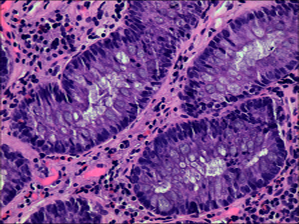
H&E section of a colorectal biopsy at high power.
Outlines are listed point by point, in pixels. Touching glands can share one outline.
The tissue shows benign colorectal glands without dysplasia.
Glands:
(5, 144) (0, 145) (0, 210) (19, 192) (31, 176) (27, 167) (27, 159) (19, 151) (10, 151)
(210, 0) (128, 0) (124, 27) (81, 47) (53, 87) (11, 110) (14, 134) (47, 153) (78, 156) (143, 110) (150, 82) (163, 76) (175, 43) (189, 36)
(107, 212) (97, 202) (92, 204) (71, 198) (41, 208) (24, 223) (99, 223) (100, 217)
(271, 99) (247, 100) (218, 120) (182, 123) (146, 142) (128, 176) (138, 200) (169, 215) (202, 212) (245, 194) (254, 196) (286, 155)
(298, 0) (276, 0) (271, 9) (229, 20) (229, 30) (216, 34) (187, 70) (178, 96) (189, 115) (217, 115) (229, 101) (257, 94) (298, 68)